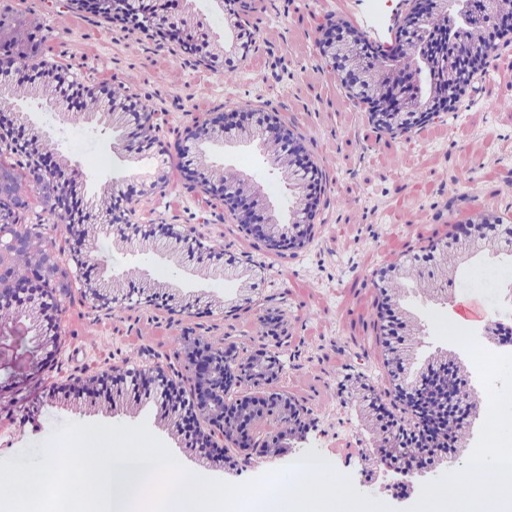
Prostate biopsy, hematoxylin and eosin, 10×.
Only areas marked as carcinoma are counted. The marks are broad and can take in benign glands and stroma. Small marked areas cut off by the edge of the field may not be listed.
Diagnosis: prostatic adenocarcinoma
Gleason pattern 4: under 5% of the tissue
No cribriform glands.